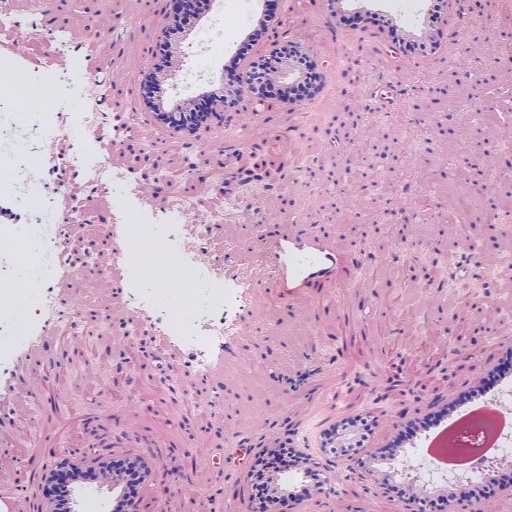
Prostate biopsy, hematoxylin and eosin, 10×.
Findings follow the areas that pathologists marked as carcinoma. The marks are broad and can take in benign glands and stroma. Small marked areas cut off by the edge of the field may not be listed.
No carcinoma. Benign prostate.